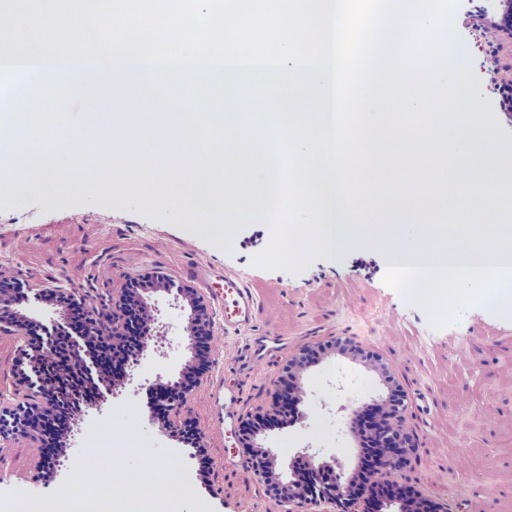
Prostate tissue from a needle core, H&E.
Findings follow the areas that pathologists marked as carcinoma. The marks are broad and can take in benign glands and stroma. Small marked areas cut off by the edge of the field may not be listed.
Benign prostatic tissue; no carcinoma.